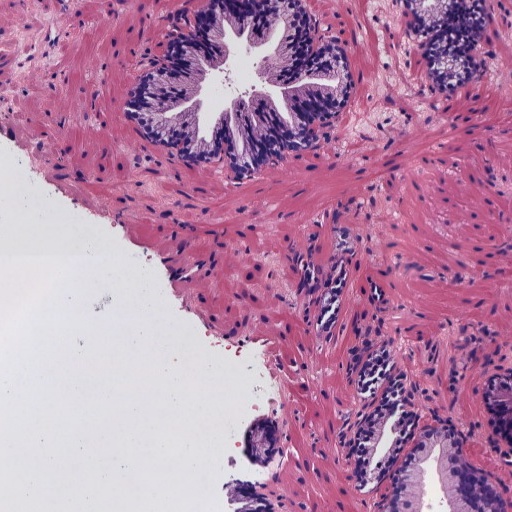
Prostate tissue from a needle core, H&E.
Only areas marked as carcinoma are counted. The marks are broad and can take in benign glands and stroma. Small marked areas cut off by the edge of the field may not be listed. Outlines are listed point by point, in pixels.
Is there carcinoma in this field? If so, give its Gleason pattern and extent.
No carcinoma. Benign prostate.